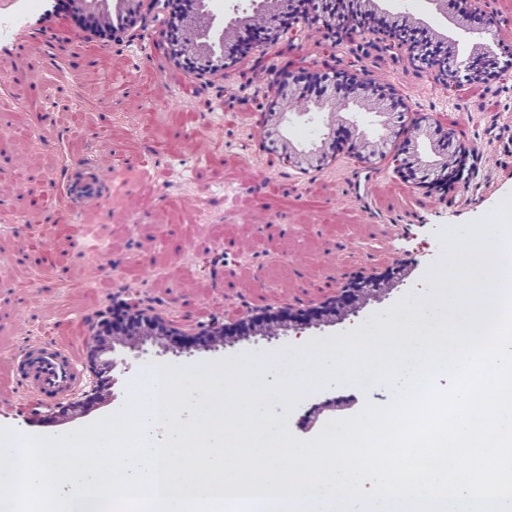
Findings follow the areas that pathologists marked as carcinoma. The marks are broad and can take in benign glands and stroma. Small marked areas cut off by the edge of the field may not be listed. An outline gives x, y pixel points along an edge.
H&E section of a prostate core biopsy.
Benign prostatic tissue; no carcinoma.